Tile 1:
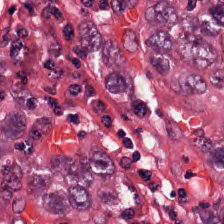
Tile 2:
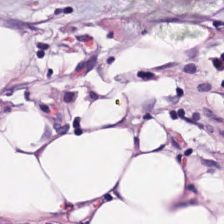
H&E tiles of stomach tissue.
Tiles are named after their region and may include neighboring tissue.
Tile 1: tumor epithelium.
Tile 2: adipose tissue.